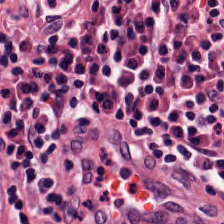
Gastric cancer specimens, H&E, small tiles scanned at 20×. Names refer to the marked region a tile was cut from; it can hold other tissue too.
Tissue type: lymphocyte aggregate.